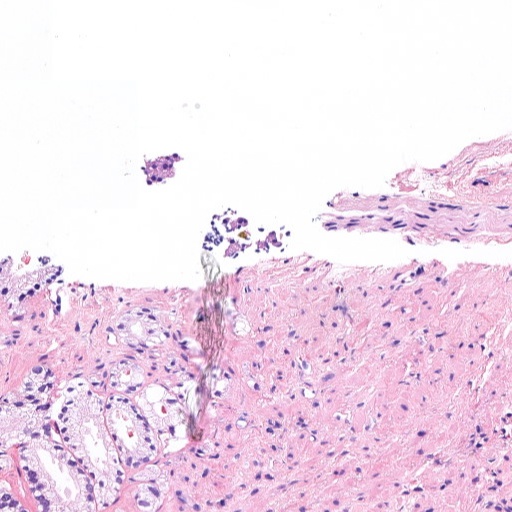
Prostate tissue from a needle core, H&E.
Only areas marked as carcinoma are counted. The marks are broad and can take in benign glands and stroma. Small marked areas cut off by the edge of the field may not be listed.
Adenocarcinoma, Gleason pattern 3 in about 20% of the tissue.